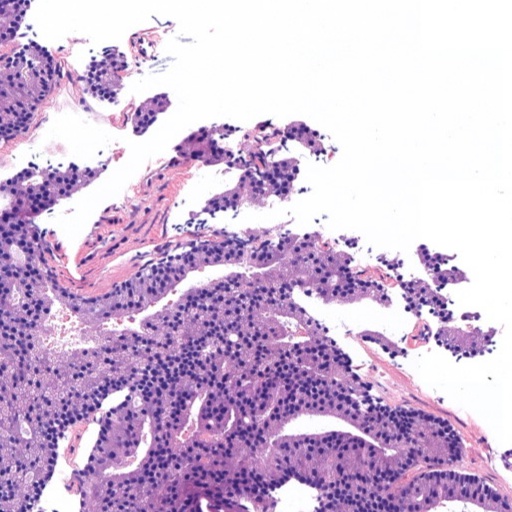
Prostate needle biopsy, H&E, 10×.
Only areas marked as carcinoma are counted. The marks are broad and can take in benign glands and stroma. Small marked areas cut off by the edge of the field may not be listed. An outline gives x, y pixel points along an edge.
Adenocarcinoma, Gleason pattern 4 in about 40% of the tissue.
No cribriform glands.
Pattern 4:
(343, 242) (322, 232) (194, 236) (138, 272) (83, 285) (31, 235) (71, 200) (65, 173) (34, 166) (2, 177) (0, 511) (35, 507) (62, 437) (120, 388) (132, 389) (96, 443) (86, 474) (114, 482) (148, 463) (178, 364) (248, 320) (343, 292) (352, 280)
(23, 0) (0, 0) (0, 147) (40, 110) (50, 92) (56, 64) (55, 54) (41, 44) (18, 43) (17, 20)
(511, 504) (501, 489) (478, 476) (485, 465) (439, 463) (414, 471) (386, 495) (376, 489) (332, 490) (316, 511) (447, 511) (448, 504) (470, 506) (471, 511) (511, 511)